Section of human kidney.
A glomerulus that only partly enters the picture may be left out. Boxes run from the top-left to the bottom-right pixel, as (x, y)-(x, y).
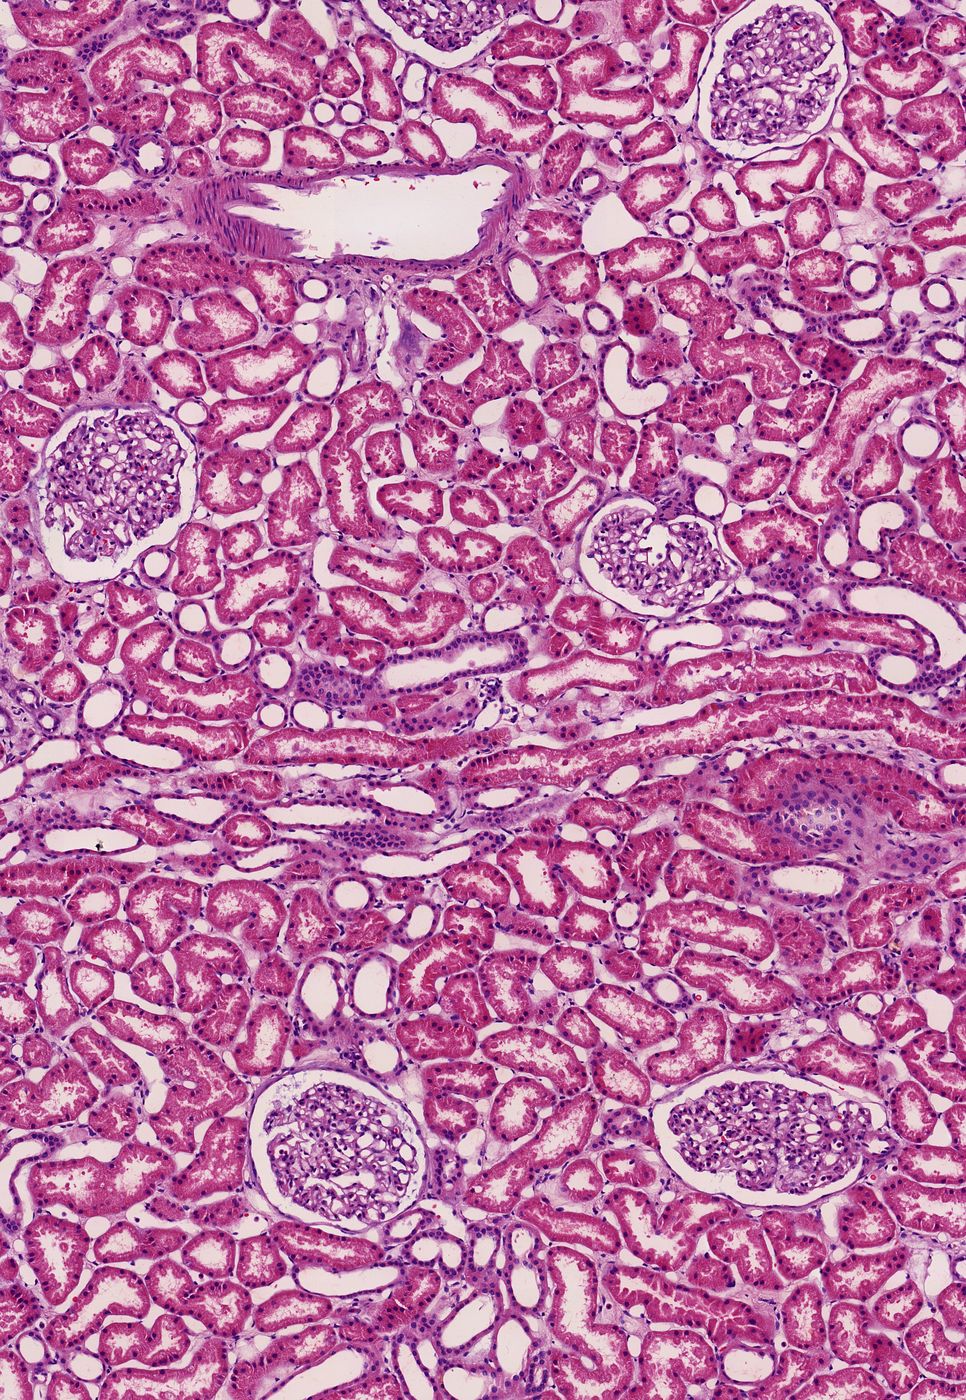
Normal glomerulus: (30, 399)-(208, 594)
Normal glomerulus: (245, 1063)-(435, 1234)
Normal glomerulus: (352, 0)-(523, 70) (cut by the edge)
Normal glomerulus: (574, 492)-(744, 621)
Normal glomerulus: (653, 1060)-(888, 1215)
Normal glomerulus: (691, 0)-(855, 167) (cut by the edge)
6 glomeruli, none sclerosed.